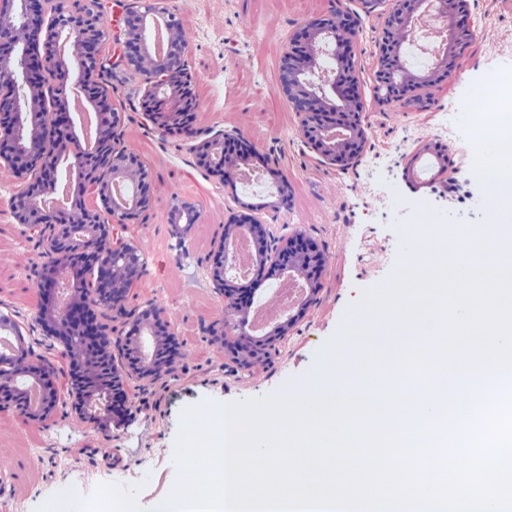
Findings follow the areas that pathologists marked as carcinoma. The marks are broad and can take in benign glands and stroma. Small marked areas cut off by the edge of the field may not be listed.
Prostate needle biopsy, H&E, 10×.
Adenocarcinoma, Gleason pattern 3 in about 65% of the tissue.